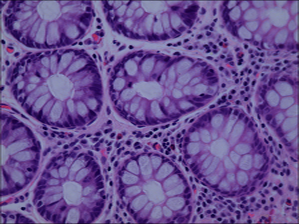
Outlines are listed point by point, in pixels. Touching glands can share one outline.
Endoscopic biopsy of the large bowel, hematoxylin and eosin.
Glands:
0,114 0,195 21,189 32,179 39,144 21,121
0,214 0,223 33,223 29,218 20,214
6,29 27,46 70,44 89,24 90,0 11,0
25,55 15,66 11,86 28,113 44,123 65,127 83,125 100,109 99,74 83,50
53,157 34,190 34,204 53,223 92,223 104,203 99,166 90,156 74,152
102,0 107,22 115,31 147,40 178,36 191,26 198,8 196,0
110,95 124,118 156,124 201,106 217,78 198,58 132,53 114,67
127,159 119,171 119,190 136,222 187,223 191,211 190,189 180,171 167,158 155,153
206,113 186,133 183,149 188,166 199,183 222,196 249,194 267,168 253,124 230,108
224,1 227,28 240,40 265,49 298,51 298,0
283,75 257,89 260,102 255,110 298,160 298,82
The tissue shows benign colorectal glands without dysplasia.